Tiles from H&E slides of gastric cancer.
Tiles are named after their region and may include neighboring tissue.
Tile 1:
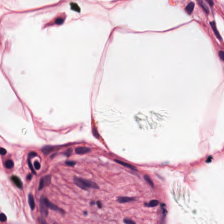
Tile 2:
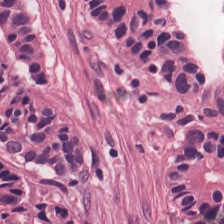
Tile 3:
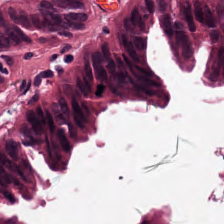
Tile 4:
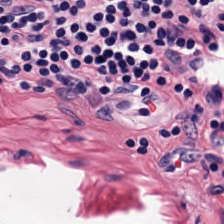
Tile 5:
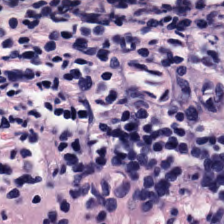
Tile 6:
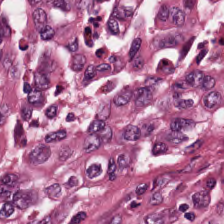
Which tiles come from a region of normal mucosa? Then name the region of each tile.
None of them.
Tile 1: adipose tissue.
Tile 2: tumor epithelium.
Tile 3: tumor epithelium.
Tile 4: lymphocyte aggregate.
Tile 5: lymphocyte aggregate.
Tile 6: tumor epithelium.